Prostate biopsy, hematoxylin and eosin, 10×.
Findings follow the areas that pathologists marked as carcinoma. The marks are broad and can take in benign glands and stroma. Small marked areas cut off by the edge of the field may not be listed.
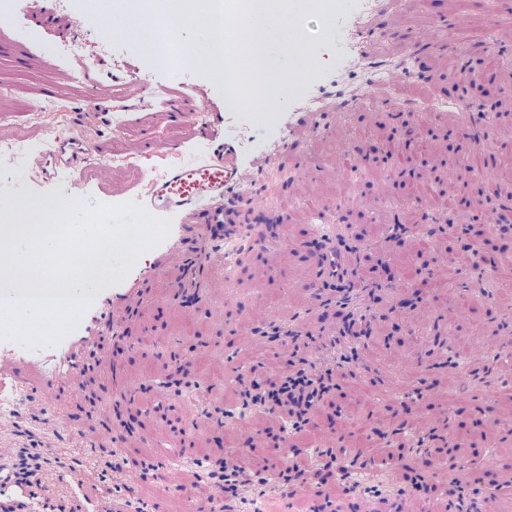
Benign prostatic tissue; no carcinoma.